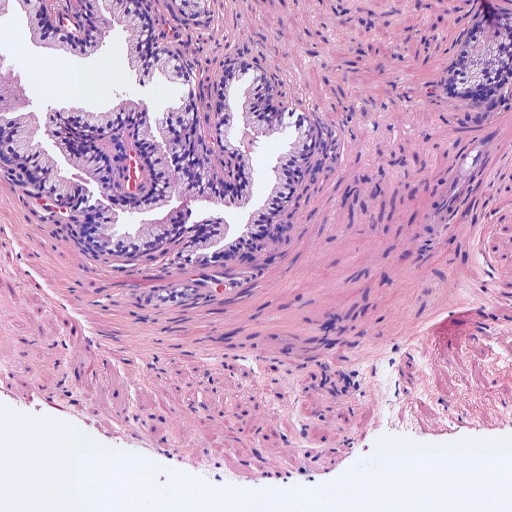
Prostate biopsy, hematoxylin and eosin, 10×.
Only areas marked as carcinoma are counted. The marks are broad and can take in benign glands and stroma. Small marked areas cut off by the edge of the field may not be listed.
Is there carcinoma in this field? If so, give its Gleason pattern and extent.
Benign prostatic tissue; no carcinoma.